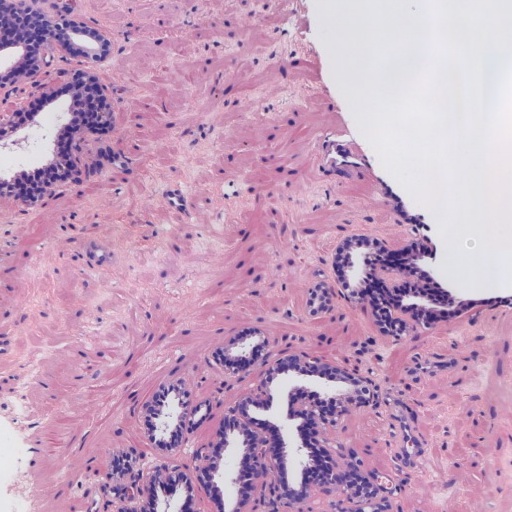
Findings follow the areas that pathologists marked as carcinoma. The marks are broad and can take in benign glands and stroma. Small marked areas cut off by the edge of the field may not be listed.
Prostate tissue from a needle core, H&E.
Benign prostatic tissue; no carcinoma.